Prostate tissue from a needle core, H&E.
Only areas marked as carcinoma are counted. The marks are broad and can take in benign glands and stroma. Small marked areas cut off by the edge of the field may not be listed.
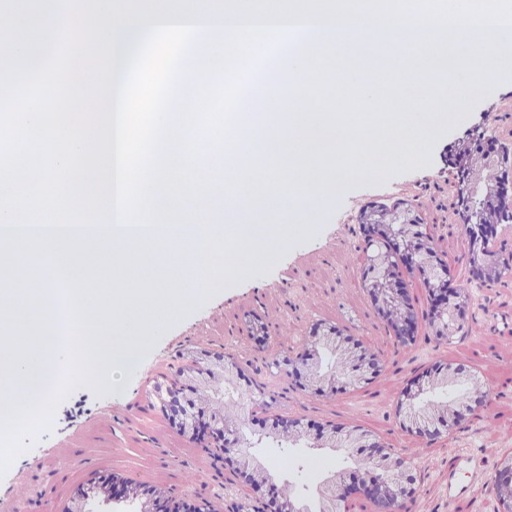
Adenocarcinoma of the prostate, Gleason pattern 3 in about 80% of the tissue.